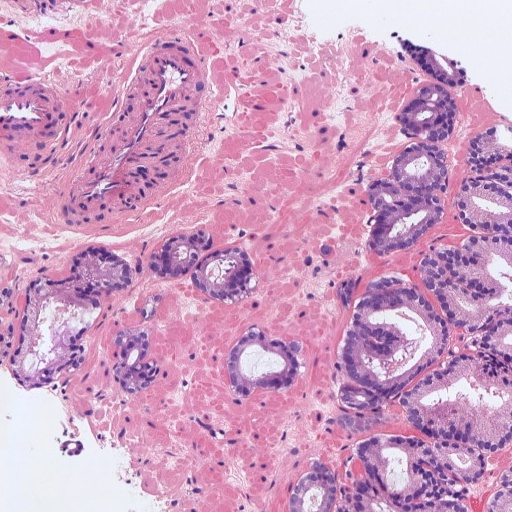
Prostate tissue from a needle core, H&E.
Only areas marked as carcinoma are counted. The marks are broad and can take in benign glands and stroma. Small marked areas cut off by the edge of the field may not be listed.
Adenocarcinoma, Gleason pattern 3 in about 40% of the tissue.